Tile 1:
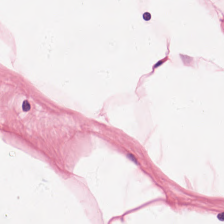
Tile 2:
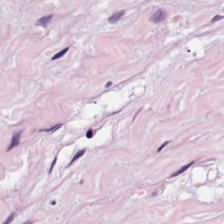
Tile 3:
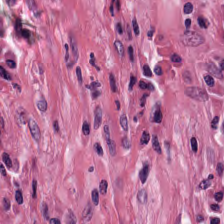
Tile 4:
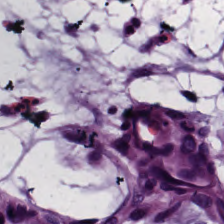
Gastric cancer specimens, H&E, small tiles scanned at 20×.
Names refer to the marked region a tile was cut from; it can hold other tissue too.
Tile 1: adipose tissue.
Tile 2: stroma.
Tile 3: stroma.
Tile 4: mucus.